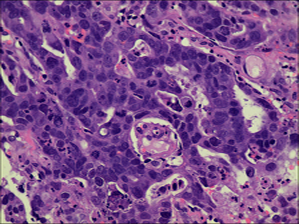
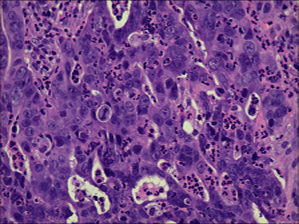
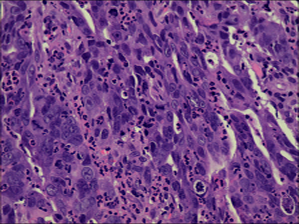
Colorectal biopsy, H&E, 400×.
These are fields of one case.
Diagnosis: adenocarcinoma.